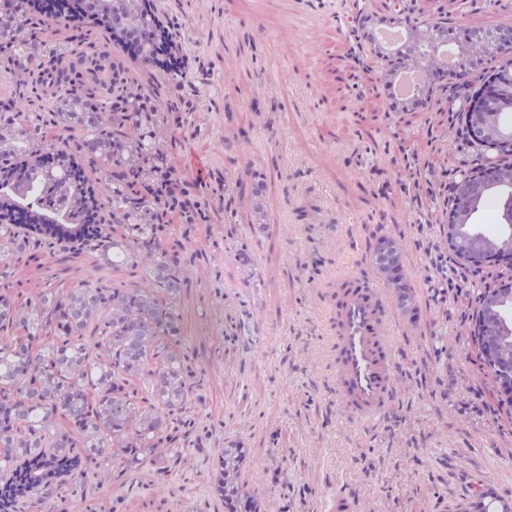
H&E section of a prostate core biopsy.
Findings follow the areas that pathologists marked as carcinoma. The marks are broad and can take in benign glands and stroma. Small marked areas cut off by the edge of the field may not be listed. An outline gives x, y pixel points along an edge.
Prostatic adenocarcinoma, Gleason pattern 4 in about 30% of the tissue.
No cribriform glands.
Pattern 4:
130,68 72,131 82,181 107,205 107,225 60,246 0,214 0,485 41,449 88,455 75,480 40,489 16,511 120,511 99,502 100,493 174,420 209,406 202,353 185,335 193,277 165,235 191,186 160,139 144,79
134,57 114,42 49,27 24,5 0,0 0,165 52,145 71,111 112,93 115,77 106,64
356,41 381,64 381,98 395,122 413,120 440,94 484,73 506,57 511,45 511,27 410,22 372,13 351,13